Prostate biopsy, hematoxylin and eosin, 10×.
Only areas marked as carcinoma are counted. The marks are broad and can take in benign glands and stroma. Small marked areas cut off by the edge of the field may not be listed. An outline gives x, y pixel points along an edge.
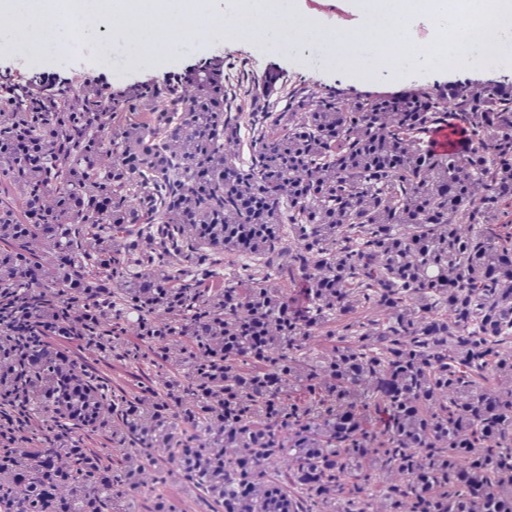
Prostatic adenocarcinoma, Gleason pattern 5 in nearly all of the tissue.
Pattern 5:
(0, 90) (0, 511) (511, 511) (511, 116)